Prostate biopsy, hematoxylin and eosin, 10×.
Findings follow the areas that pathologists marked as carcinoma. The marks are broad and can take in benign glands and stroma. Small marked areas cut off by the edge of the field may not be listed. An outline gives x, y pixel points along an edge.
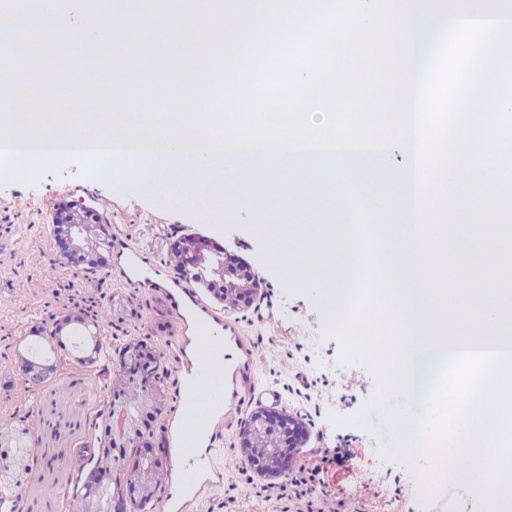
Adenocarcinoma, Gleason pattern 3 in about 60% of the tissue.
Pattern 3:
0,210 0,317 1,317 2,313 8,310 15,303 17,298 20,296 22,292 22,289 24,286 24,270 22,265 20,264 20,260 17,258 17,244 15,241 15,227 12,225 12,222 8,219 9,218 8,215 5,213 2,213
50,191 36,208 39,292 1,388 0,511 132,511 171,462 146,457 145,446 167,419 176,324 164,305 129,291 117,249 140,246 192,296 260,317 271,298 181,232 95,196
316,431 300,414 259,409 238,428 235,450 214,480 180,511 227,511 263,493 318,452